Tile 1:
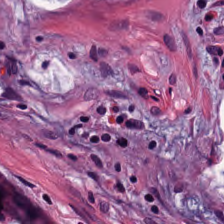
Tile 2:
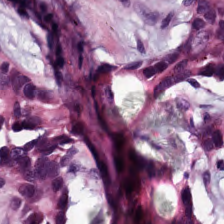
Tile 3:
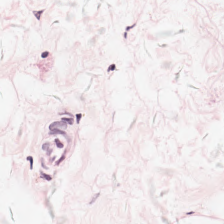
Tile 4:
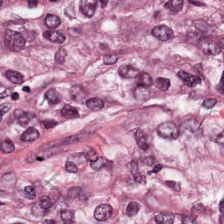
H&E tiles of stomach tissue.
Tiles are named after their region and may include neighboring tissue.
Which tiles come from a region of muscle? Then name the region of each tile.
None of them.
Tile 1: stroma.
Tile 2: tumor epithelium.
Tile 3: mucus.
Tile 4: tumor epithelium.